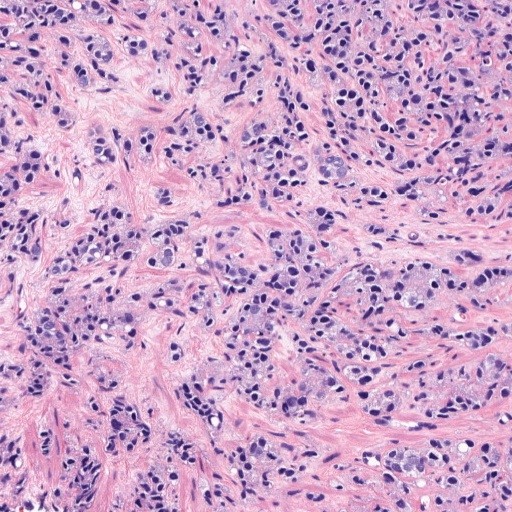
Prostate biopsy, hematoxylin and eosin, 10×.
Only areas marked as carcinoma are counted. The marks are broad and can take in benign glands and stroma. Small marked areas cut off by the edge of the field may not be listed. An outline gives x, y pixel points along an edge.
Diagnosis: adenocarcinoma
Gleason pattern 5: about 85% of the tissue
Pattern 5:
0,0 1,496 109,511 147,452 121,511 177,511 181,473 199,511 281,506 327,466 314,424 334,409 407,446 511,402 511,0 255,0 154,161 195,175 203,205 150,217 133,265 175,275 148,296 184,321 159,357 194,366 168,383 185,426 150,444 127,230 55,195 71,167 48,133 72,139 66,102 112,69 166,59 162,3